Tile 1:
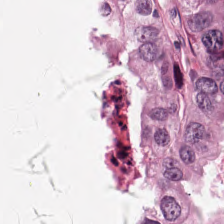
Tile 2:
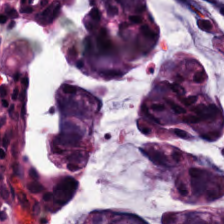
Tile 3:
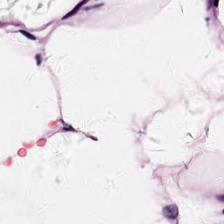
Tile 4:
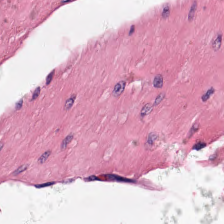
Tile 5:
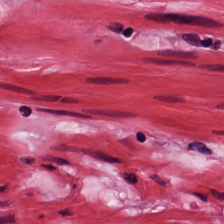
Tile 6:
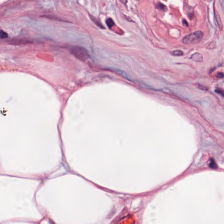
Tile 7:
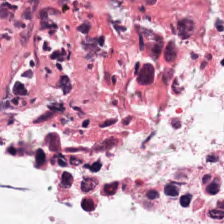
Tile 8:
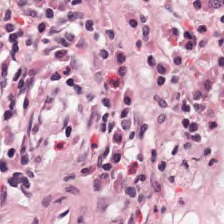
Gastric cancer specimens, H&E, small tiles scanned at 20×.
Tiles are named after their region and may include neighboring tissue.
Tile 1: tumor epithelium.
Tile 2: tumor epithelium.
Tile 3: adipose tissue.
Tile 4: muscle.
Tile 5: muscle.
Tile 6: adipose tissue.
Tile 7: debris.
Tile 8: stroma.